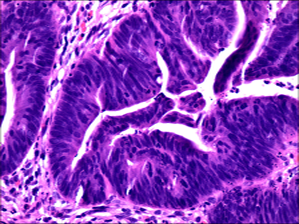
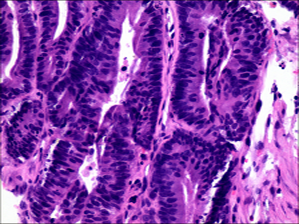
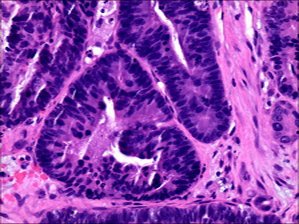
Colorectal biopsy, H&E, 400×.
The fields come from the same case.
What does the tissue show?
Adenocarcinoma.